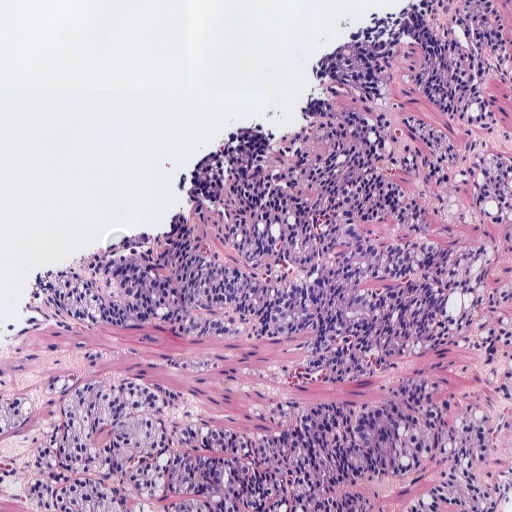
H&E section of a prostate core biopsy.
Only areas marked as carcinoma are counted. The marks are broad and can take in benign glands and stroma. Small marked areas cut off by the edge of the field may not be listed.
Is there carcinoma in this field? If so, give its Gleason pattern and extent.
Yes: adenocarcinoma of the prostate, Gleason pattern 4.
Pattern 4 in about 90% of the tissue.